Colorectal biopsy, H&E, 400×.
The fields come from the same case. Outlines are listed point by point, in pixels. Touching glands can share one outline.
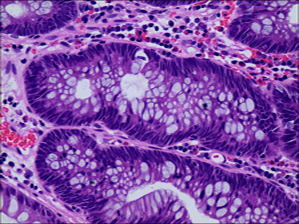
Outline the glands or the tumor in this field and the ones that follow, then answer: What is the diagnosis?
Epithelium in the picture above:
0,0 0,32 14,37 49,32 76,17 75,0
0,181 0,223 63,223 54,211
26,73 32,107 54,125 97,119 159,146 195,139 256,163 298,161 298,81 262,90 208,59 114,42 43,56
38,149 45,189 90,223 298,223 298,204 249,174 136,146 102,151 78,130 55,130
142,2 164,7 168,5 182,6 192,3 195,0 142,0
234,2 238,17 227,28 233,40 263,53 288,52 298,43 298,0
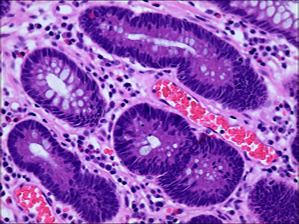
Epithelium in the picture above:
14,127 8,148 18,166 33,172 49,194 73,207 85,223 111,219 118,208 113,182 93,176 38,122 26,120
24,57 22,85 40,105 74,126 97,123 107,107 95,82 72,61 52,48 36,50
80,11 81,31 110,53 131,56 143,66 178,66 177,77 184,85 238,111 250,113 270,103 262,78 228,43 201,26 158,13 136,17 129,9 111,6
121,115 114,129 117,154 131,171 157,176 174,200 218,203 235,187 243,162 230,145 204,133 197,140 182,117 146,104
210,0 224,12 238,15 244,22 298,47 298,0
250,191 249,207 257,215 260,223 298,223 297,190 288,188 283,182 259,181
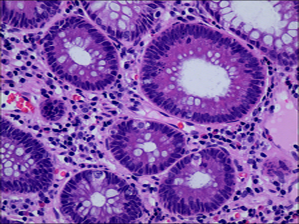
Epithelium in the picture above:
0,23 9,28 41,27 59,10 60,0 0,0
0,119 0,191 46,191 51,178 47,152 29,133
56,22 41,40 56,77 84,89 102,88 116,79 116,54 110,42 90,24 75,17
65,186 60,210 71,223 134,223 141,213 140,200 132,188 113,174 85,170
78,0 88,17 120,41 131,40 149,27 164,6 163,0
108,139 115,157 135,175 166,168 186,149 185,139 175,128 156,121 119,118 112,123
153,41 144,56 143,88 158,104 197,123 234,121 254,104 261,68 236,41 201,23 175,23
225,149 214,147 183,158 159,184 163,205 183,215 220,206 234,192 233,163
203,0 223,27 283,63 298,66 298,0
Low-grade dysplasia (intraepithelial neoplasia).